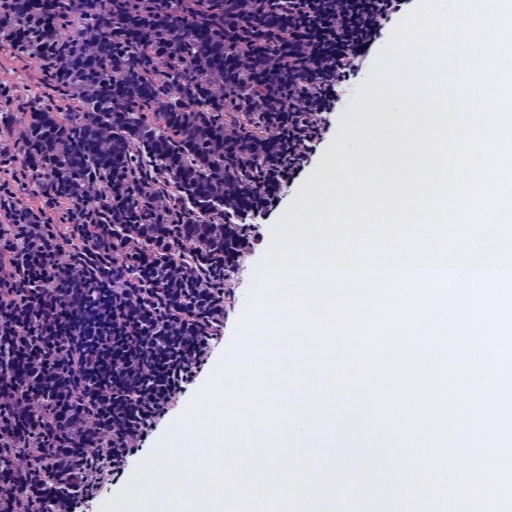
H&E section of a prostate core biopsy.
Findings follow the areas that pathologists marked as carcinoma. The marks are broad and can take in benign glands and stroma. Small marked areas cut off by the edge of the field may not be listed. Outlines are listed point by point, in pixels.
Prostatic adenocarcinoma, Gleason pattern 5 in nearly all of the tissue.
Pattern 5:
415,0 0,0 0,511 95,511